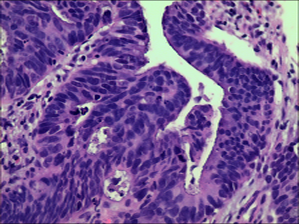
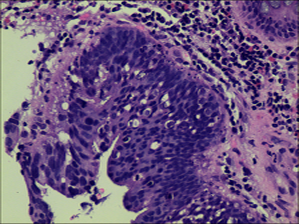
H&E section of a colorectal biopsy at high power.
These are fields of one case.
Diagnosis: adenocarcinoma.